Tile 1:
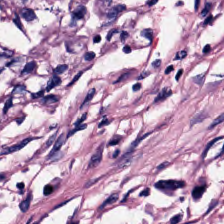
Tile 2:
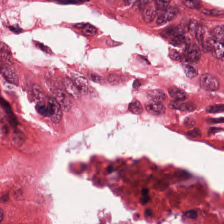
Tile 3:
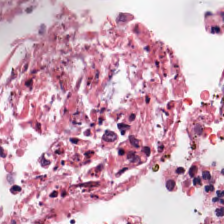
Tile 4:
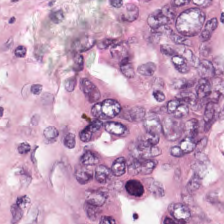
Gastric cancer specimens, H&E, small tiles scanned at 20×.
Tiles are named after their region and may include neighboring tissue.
Tile 1: stroma.
Tile 2: tumor epithelium.
Tile 3: debris.
Tile 4: tumor epithelium.